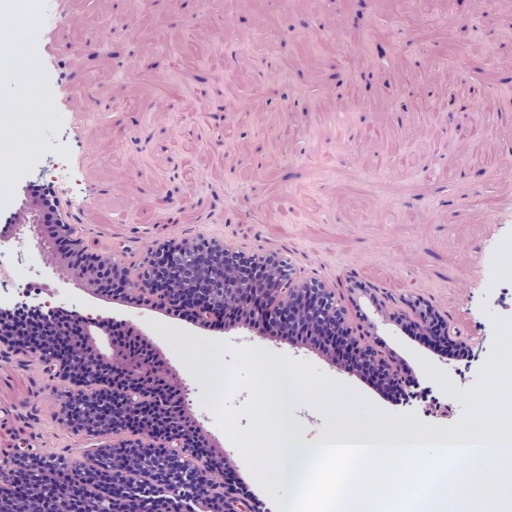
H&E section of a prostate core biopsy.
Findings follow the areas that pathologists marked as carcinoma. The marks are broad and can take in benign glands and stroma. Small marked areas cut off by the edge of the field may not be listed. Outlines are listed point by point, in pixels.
Benign prostatic tissue; no carcinoma.